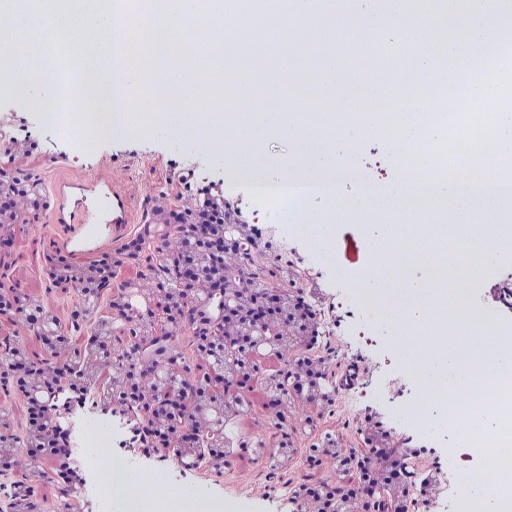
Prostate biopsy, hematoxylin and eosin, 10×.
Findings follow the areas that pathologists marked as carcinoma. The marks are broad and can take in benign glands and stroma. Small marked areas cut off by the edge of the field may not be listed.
Diagnosis: adenocarcinoma of the prostate
Gleason pattern 4: about 80% of the tissue
No cribriform glands.